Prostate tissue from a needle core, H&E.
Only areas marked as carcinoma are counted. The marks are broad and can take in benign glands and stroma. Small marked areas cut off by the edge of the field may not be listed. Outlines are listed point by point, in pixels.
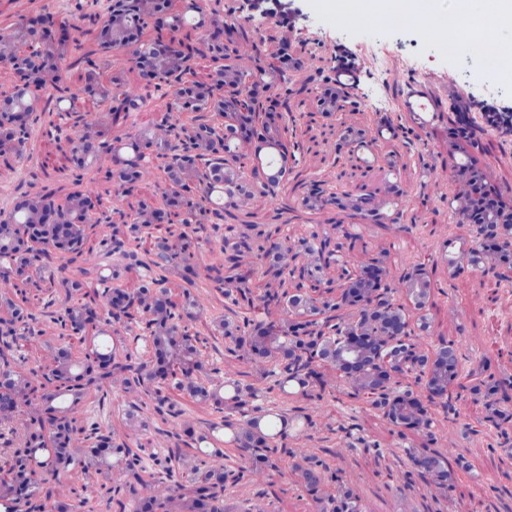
Prostatic adenocarcinoma, Gleason pattern 4 in nearly all of the tissue.
Cribriform pattern: absent.
Pattern 4:
(0, 0) (0, 508) (511, 511) (511, 153) (410, 80) (192, 0)